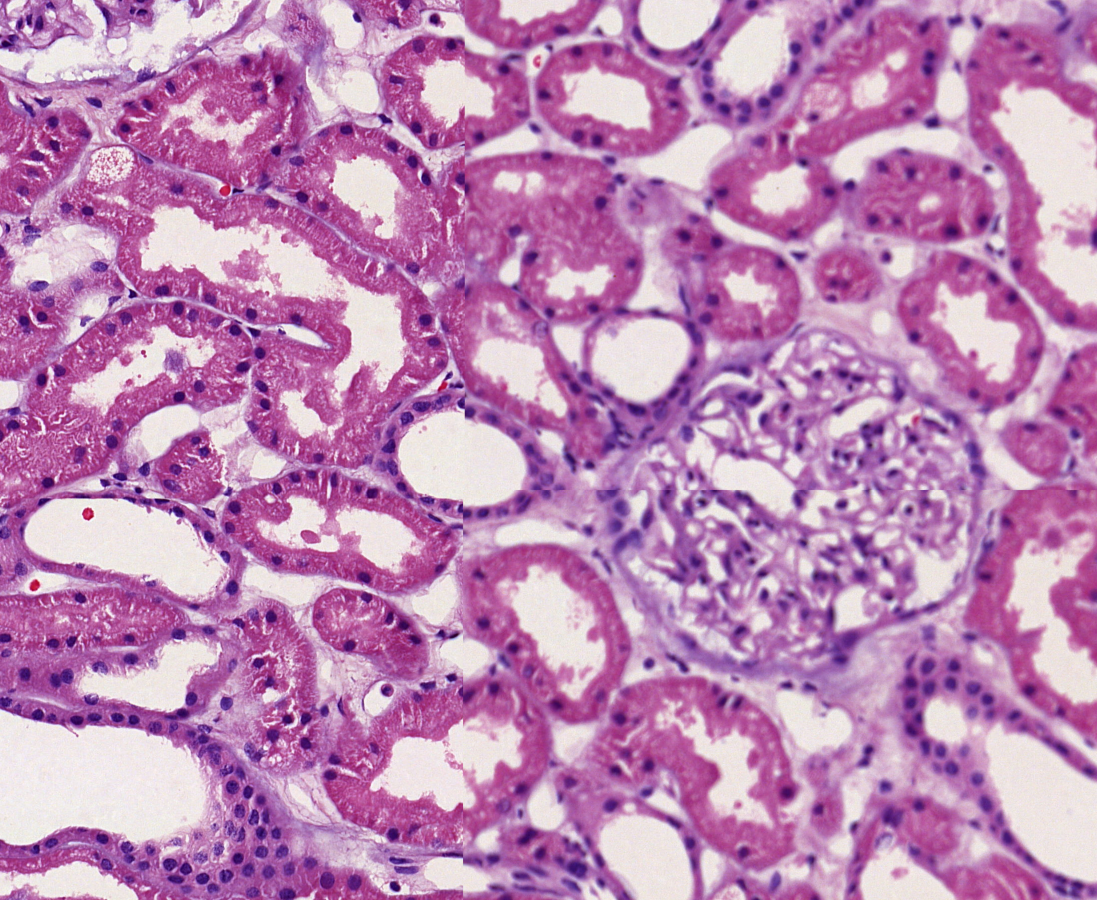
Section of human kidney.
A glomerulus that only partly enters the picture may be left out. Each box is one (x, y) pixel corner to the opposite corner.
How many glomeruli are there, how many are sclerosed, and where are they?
One non-sclerosed glomerulus.
Non-sclerosed:
- (602, 327) to (1015, 681)